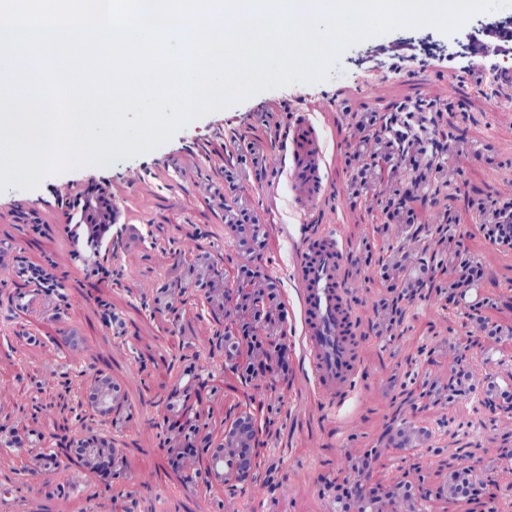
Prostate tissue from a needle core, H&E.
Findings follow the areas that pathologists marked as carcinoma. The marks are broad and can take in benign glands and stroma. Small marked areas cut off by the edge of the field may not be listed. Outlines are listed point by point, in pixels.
Adenocarcinoma of the prostate, Gleason pattern 4 in nearly all of the tissue.
Pattern 4:
511,67 340,83 188,164 9,206 0,511 511,511